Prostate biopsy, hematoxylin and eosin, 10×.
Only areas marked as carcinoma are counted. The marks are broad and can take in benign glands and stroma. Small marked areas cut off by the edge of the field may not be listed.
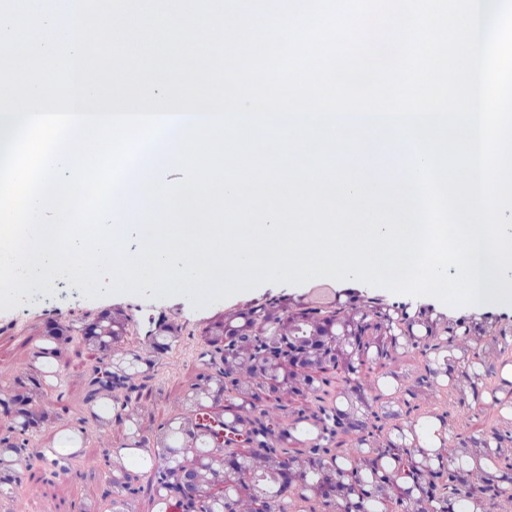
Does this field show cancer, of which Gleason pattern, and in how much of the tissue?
Yes: adenocarcinoma of the prostate, Gleason pattern 4.
Pattern 4 in nearly all of the tissue.
No cribriform glands.